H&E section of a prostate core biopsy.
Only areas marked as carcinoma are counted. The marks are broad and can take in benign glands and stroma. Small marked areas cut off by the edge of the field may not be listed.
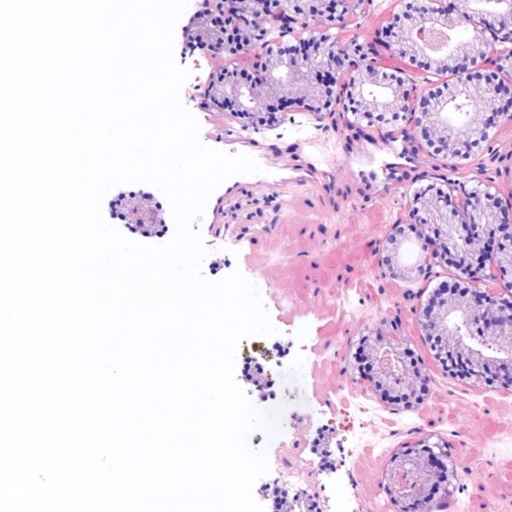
Adenocarcinoma, Gleason pattern 3 in about 65% of the tissue.